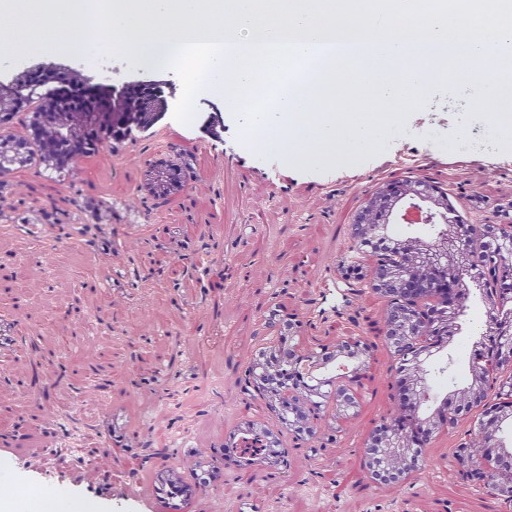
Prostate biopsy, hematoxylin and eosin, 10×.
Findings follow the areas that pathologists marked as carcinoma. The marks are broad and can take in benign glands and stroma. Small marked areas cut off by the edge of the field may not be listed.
Adenocarcinoma of the prostate, Gleason pattern 3 in about 45% of the tissue.